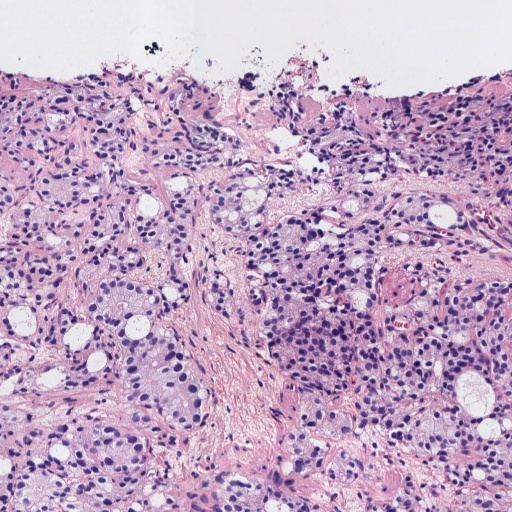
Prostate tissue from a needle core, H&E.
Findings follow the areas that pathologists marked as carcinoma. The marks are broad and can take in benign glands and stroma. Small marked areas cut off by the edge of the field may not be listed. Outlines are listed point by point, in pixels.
Adenocarcinoma, Gleason pattern 4 in nearly all of the tissue.
Cribriform pattern: absent.
Pattern 4:
511,92 327,123 250,97 0,102 0,511 511,511